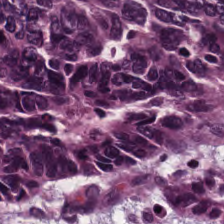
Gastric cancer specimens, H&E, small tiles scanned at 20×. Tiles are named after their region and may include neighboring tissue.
Tissue type: tumor epithelium.
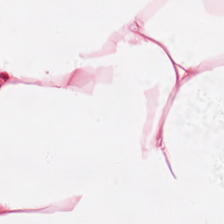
Tissue type: adipose tissue.
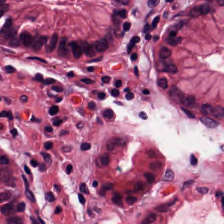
Tissue type: normal gastric mucosa.
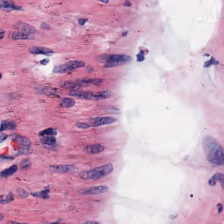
Tissue type: smooth muscle.